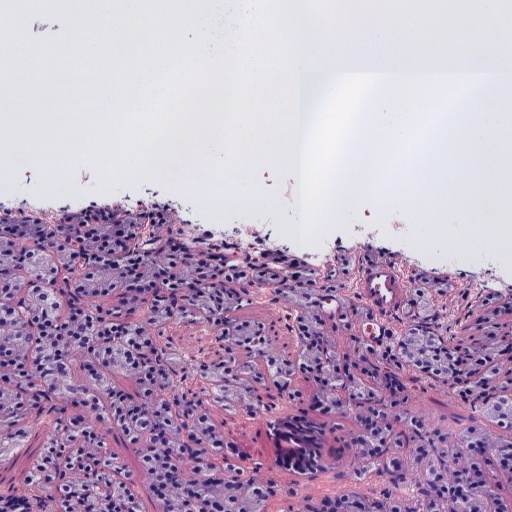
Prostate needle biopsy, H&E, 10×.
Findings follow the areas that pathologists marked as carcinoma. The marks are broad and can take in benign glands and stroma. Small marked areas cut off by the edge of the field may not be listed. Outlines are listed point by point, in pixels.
Adenocarcinoma of the prostate, Gleason pattern 5 in nearly all of the tissue.
Pattern 5:
1,230 0,511 511,511 511,295 164,220